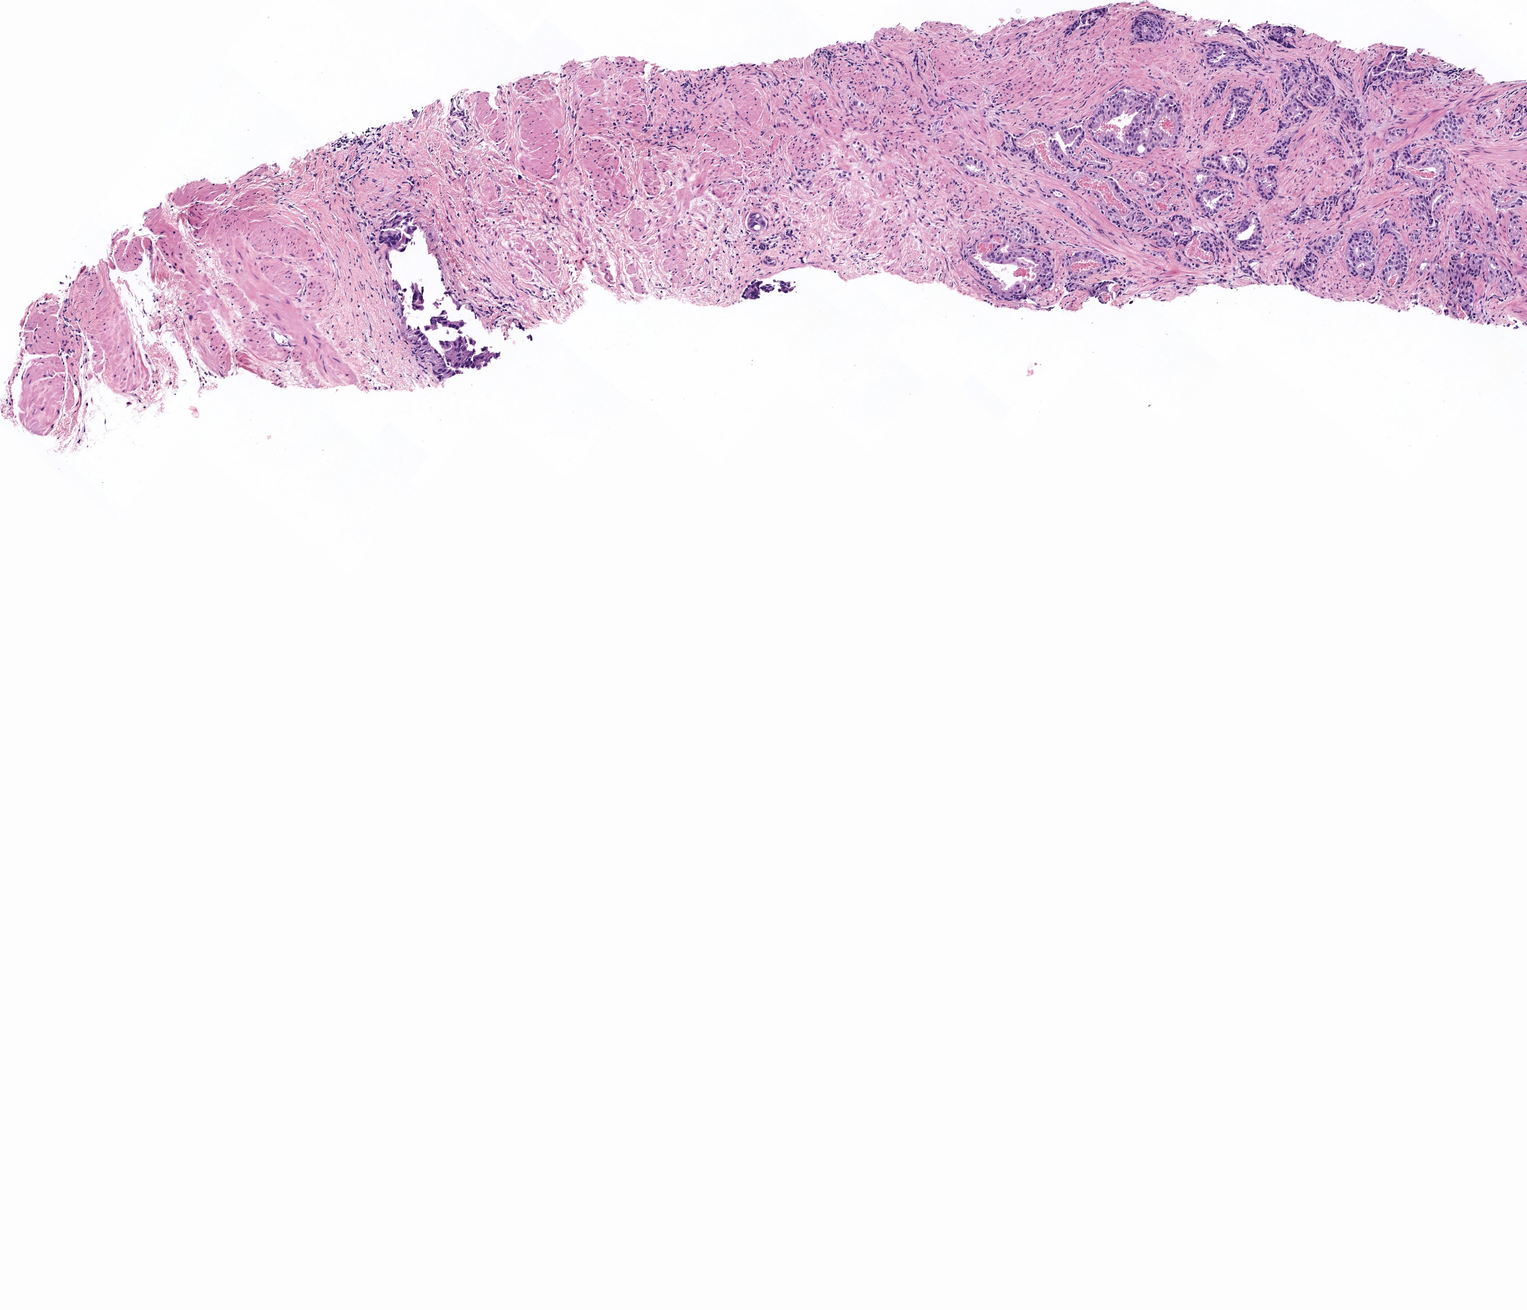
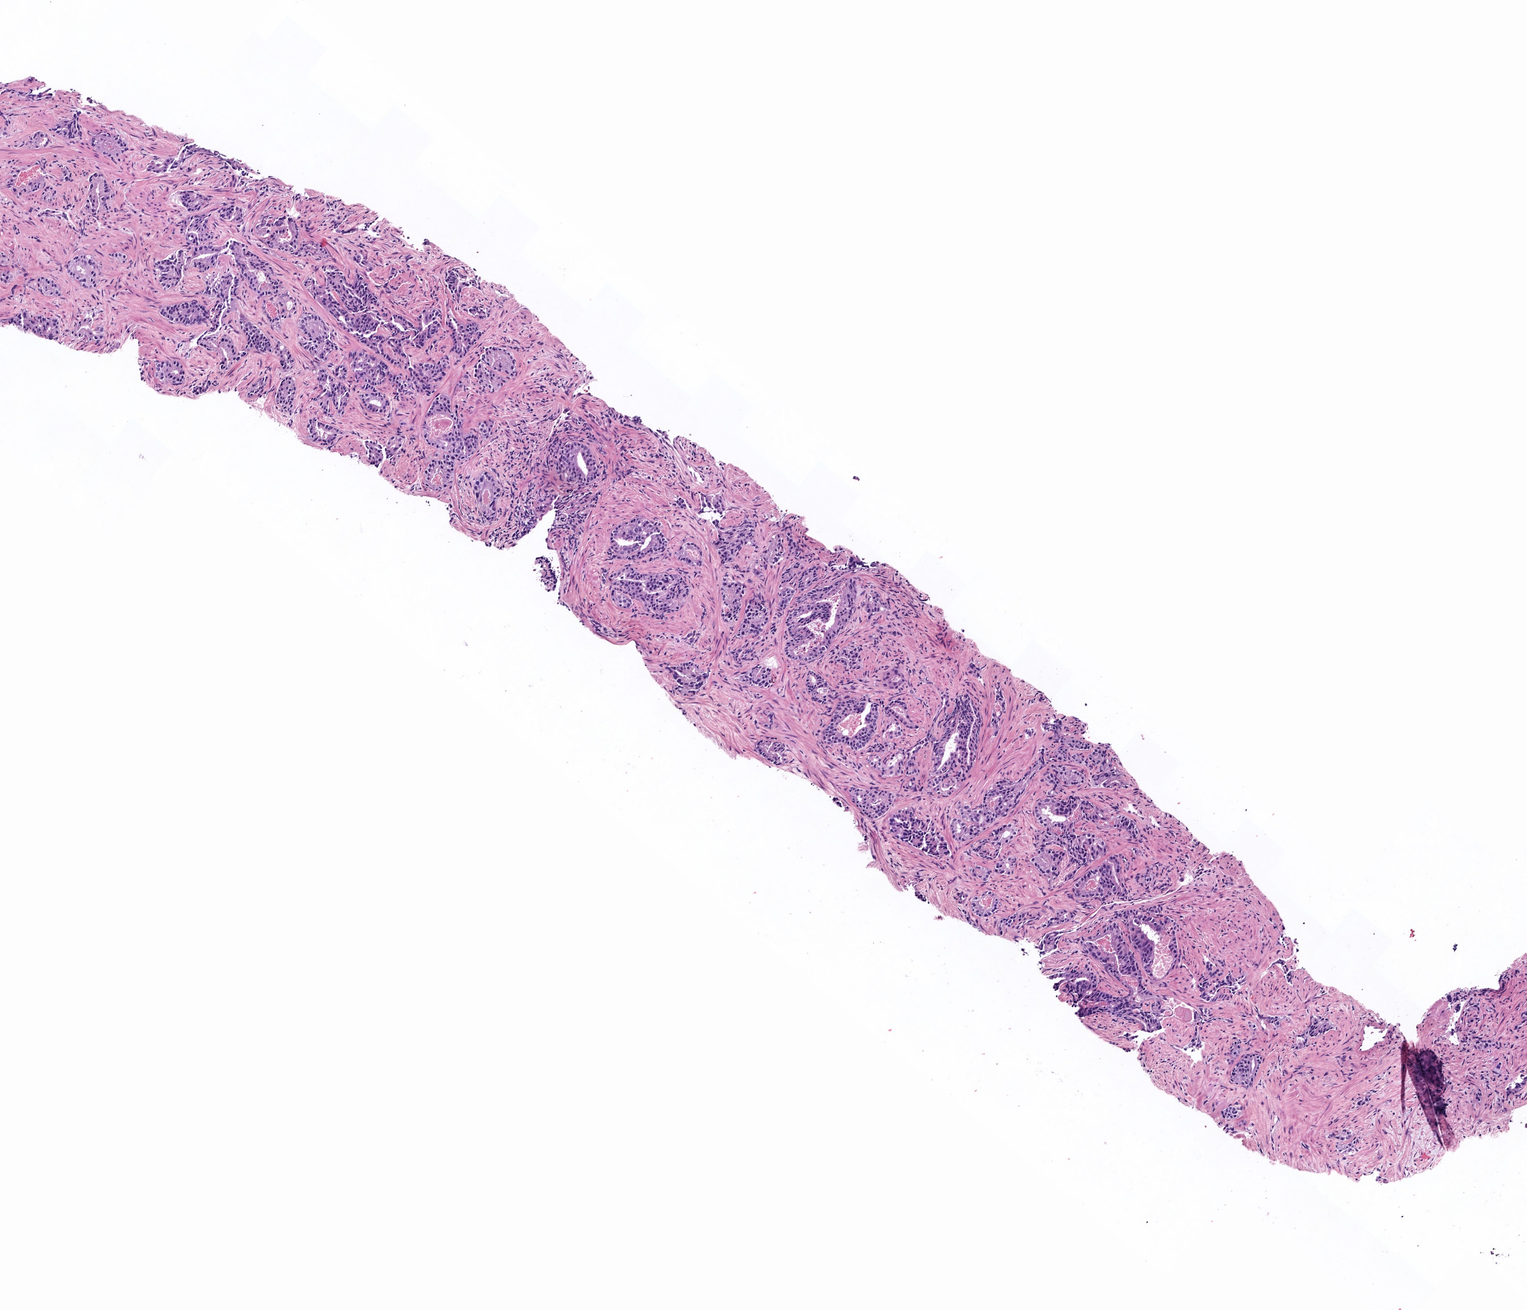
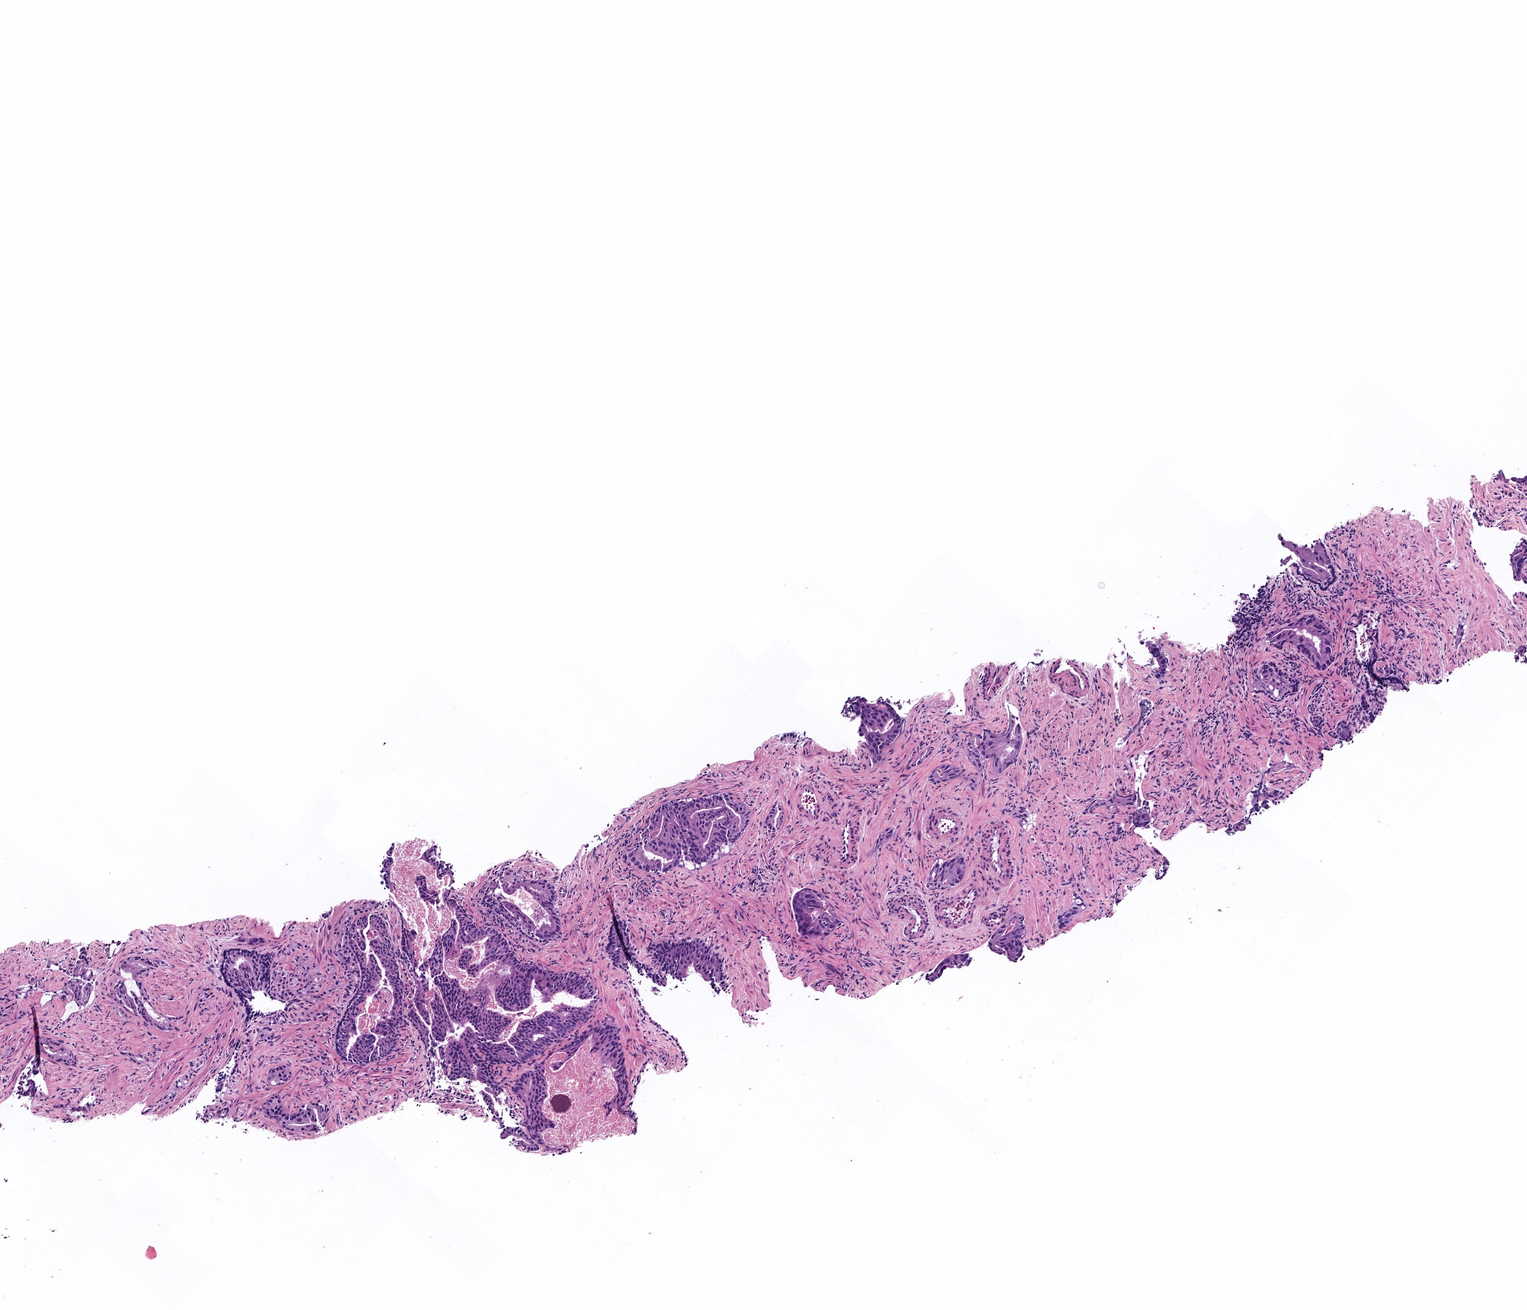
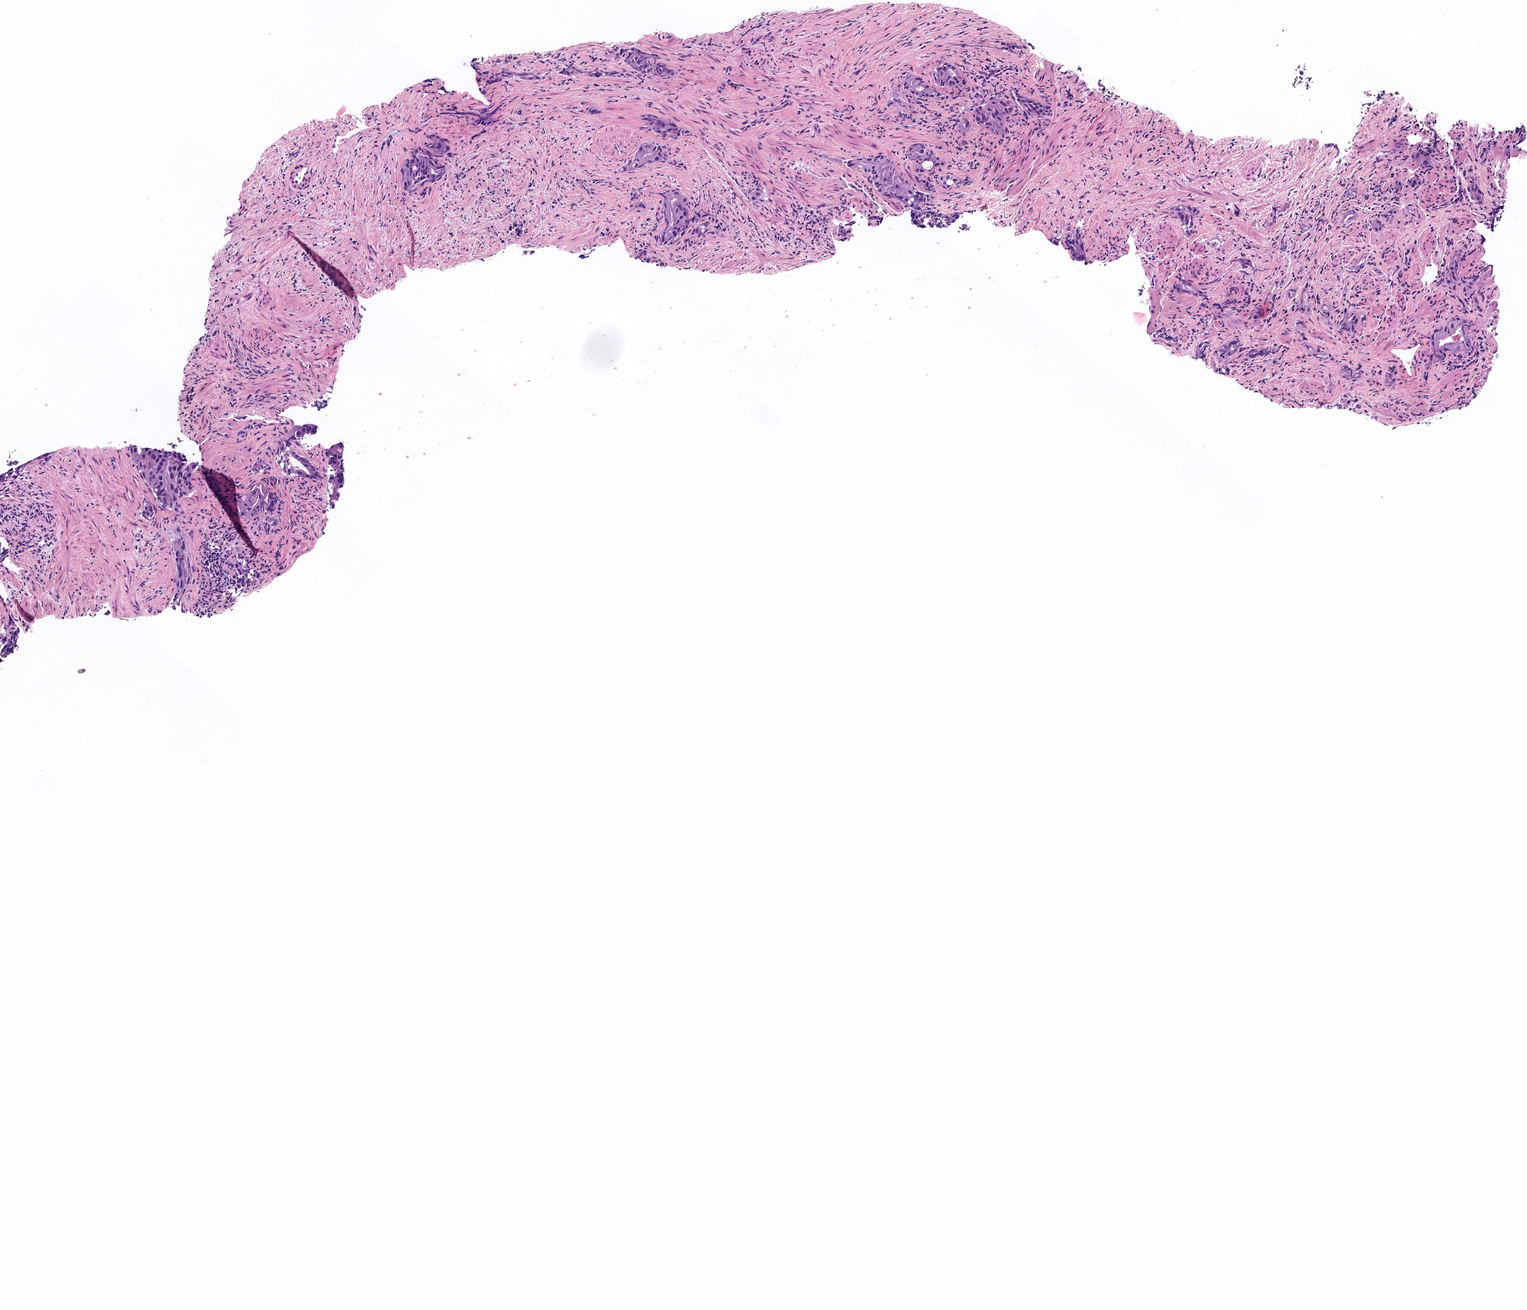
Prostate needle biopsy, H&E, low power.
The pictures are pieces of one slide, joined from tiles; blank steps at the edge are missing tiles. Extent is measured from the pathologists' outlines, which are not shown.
Adenocarcinoma. The tumor in these pieces is Gleason patterns 4 and 3 and involves about 10% of the tissue.
The biopsy was reported as Gleason score 4+5=9, grade group 5.